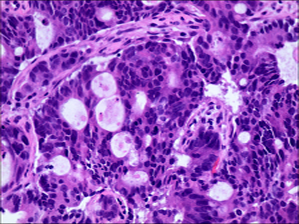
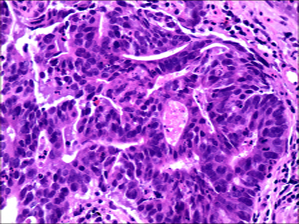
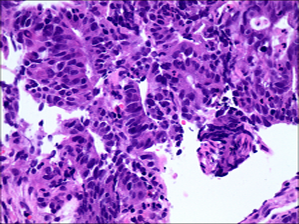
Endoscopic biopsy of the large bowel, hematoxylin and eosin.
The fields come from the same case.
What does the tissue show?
Adenocarcinoma.